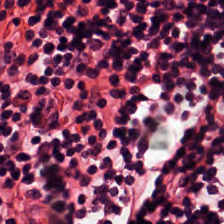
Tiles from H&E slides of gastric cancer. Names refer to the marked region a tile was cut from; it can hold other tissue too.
Region of lymphocyte aggregate.
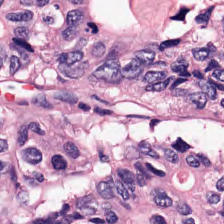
Region of tumor epithelium.
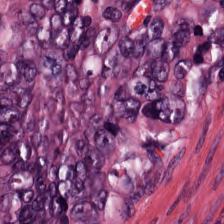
Region of tumor epithelium.
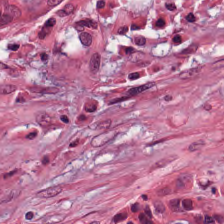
Region of stroma.